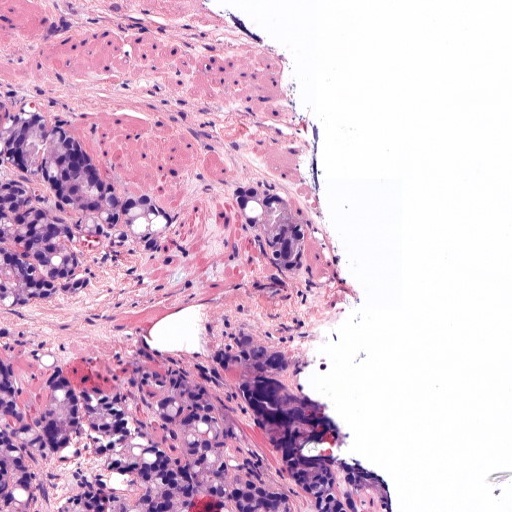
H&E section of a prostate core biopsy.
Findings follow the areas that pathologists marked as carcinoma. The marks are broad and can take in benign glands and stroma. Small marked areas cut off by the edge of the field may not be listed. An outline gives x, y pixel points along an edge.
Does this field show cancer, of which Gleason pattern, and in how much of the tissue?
Yes: adenocarcinoma, Gleason pattern 4.
Pattern 4 in about 10% of the tissue.
Pattern 4:
0,108 0,301 4,308 21,308 36,299 77,294 86,288 90,275 81,262 77,234 71,228 77,216 95,214 113,234 149,237 173,228 172,212 149,193 119,193 80,139 62,123 35,114 8,114